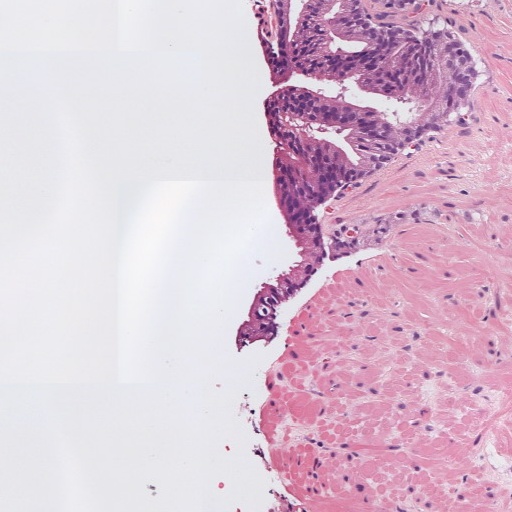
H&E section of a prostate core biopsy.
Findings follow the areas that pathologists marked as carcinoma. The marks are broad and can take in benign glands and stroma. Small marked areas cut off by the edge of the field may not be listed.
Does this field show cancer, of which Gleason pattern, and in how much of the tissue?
Yes: adenocarcinoma, Gleason pattern 3.
Pattern 3 in about 30% of the tissue.